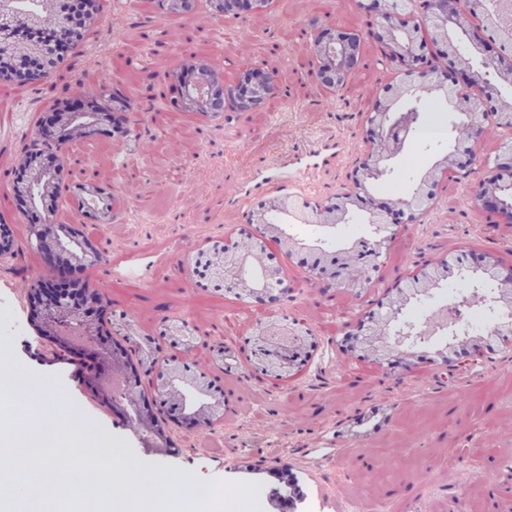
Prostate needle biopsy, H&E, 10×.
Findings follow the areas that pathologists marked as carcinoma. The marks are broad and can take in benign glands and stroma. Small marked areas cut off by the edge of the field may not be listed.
Diagnosis: adenocarcinoma of the prostate
Gleason pattern 3: about 50% of the tissue